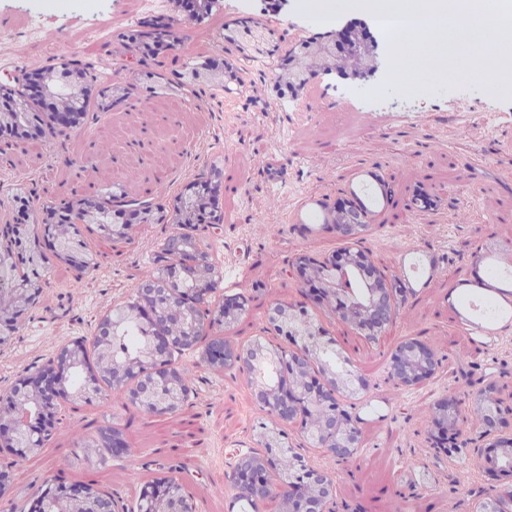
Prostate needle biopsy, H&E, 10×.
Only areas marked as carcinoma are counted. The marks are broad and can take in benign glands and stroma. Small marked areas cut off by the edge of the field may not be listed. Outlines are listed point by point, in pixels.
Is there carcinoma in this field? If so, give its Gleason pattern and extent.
Yes: adenocarcinoma, Gleason pattern 3.
Pattern 3 in about 85% of the tissue.
Pattern 3:
0,66 0,144 49,152 0,208 0,511 511,511 511,286 485,277 511,276 511,236 451,251 449,196 374,161 245,228 300,182 271,149 301,102 378,61 366,35 162,0